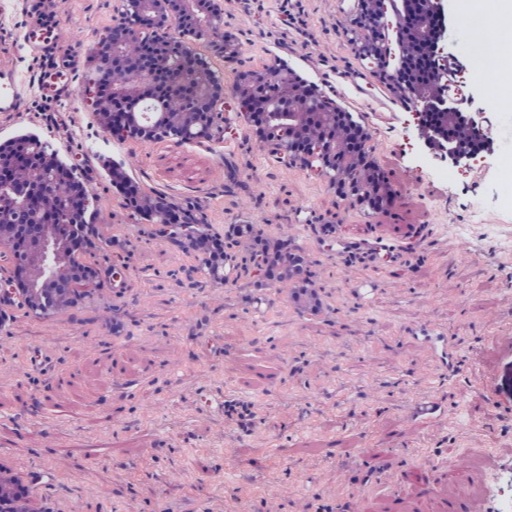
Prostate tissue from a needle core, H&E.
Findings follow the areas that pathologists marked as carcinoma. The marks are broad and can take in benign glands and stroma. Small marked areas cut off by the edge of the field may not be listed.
Adenocarcinoma of the prostate, Gleason pattern 4 in about 25% of the tissue.
Cribriform glands are present.